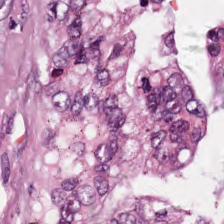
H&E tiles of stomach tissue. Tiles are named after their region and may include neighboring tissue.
Tissue type: tumor epithelium.
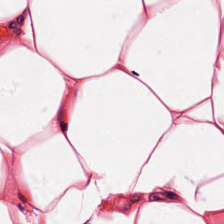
Tissue type: adipose tissue.
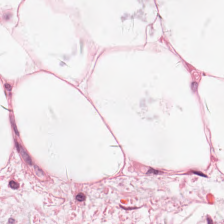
Tissue type: adipose tissue.
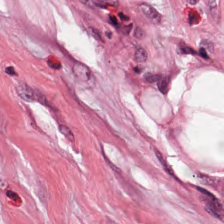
Tissue type: stroma.
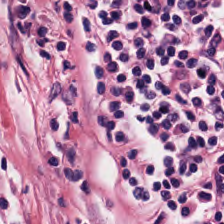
Tissue type: lymphocyte aggregate.
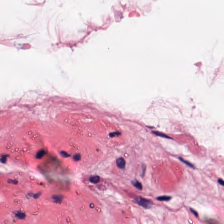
Tissue type: smooth muscle.
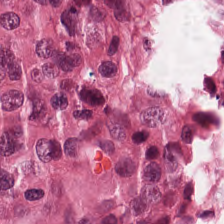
Tissue type: tumor epithelium.
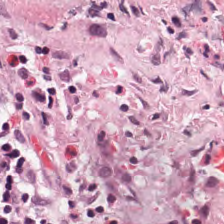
Tissue type: stroma.